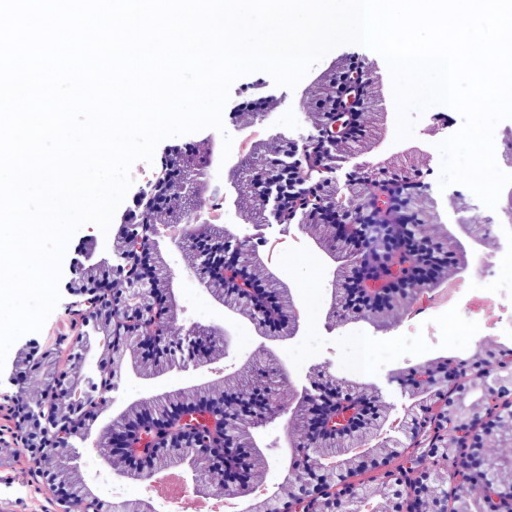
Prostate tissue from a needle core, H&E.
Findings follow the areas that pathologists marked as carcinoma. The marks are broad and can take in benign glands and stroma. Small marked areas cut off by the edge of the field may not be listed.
Prostatic adenocarcinoma, Gleason pattern 4 in about 10% of the tissue.
Cribriform pattern: absent.